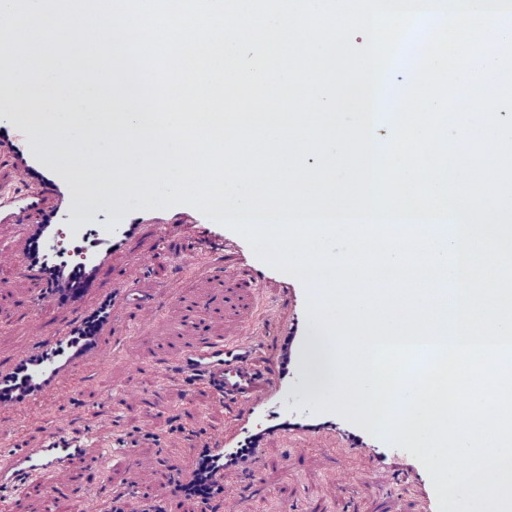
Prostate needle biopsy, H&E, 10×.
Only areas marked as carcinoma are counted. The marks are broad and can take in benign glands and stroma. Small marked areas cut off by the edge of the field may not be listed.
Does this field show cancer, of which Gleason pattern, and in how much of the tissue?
Benign prostatic tissue; no carcinoma.